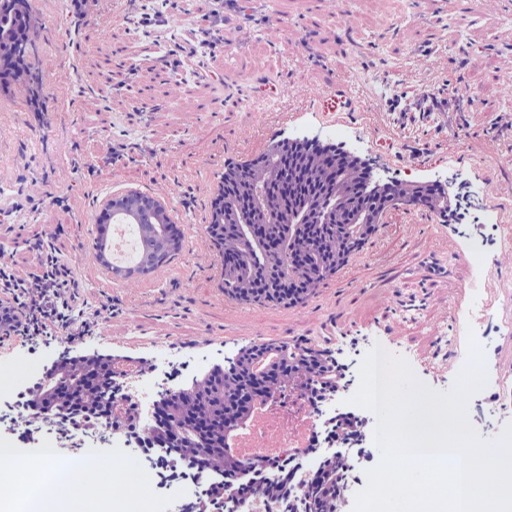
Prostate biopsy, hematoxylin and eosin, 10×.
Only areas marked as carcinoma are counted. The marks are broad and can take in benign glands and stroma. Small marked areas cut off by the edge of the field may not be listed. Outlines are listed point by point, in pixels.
Adenocarcinoma, Gleason pattern 4 in about 40% of the tissue.
There is a cribriform component.
Pattern 4:
0,301 0,357 13,352 25,352 34,357 40,350 49,350 50,356 64,356 57,323
0,0 0,105 19,112 38,137 38,116 49,99 49,54 38,33 35,0
468,185 450,169 412,158 350,156 287,127 246,138 224,159 217,181 217,239 242,272 242,287 221,298 195,298 164,285 159,290 169,297 87,362 48,408 24,421 20,436 159,443 169,469 224,488 221,511 343,510 363,478 356,465 369,464 373,419 336,407 336,396 356,381 340,356 238,352 206,359 169,334 169,313 208,305 287,316 315,305 366,261 381,231 426,214 458,234 453,219 468,207
45,165 60,203 60,214 68,225 71,265 97,294 140,301 155,287 160,276 172,270 169,281 213,236 213,232 177,200 162,200 148,192 107,192 97,203 97,230 115,265 108,272 93,247 88,245 86,232 64,196 57,170 50,164